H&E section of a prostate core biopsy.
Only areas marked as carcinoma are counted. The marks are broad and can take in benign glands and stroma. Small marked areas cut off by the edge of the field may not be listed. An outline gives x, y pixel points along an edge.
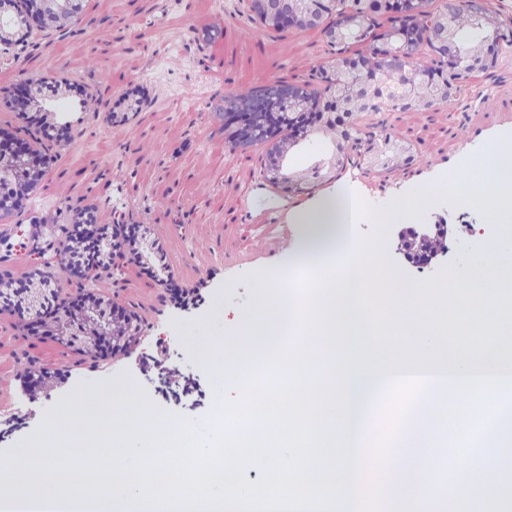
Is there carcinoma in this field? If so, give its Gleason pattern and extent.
Yes: adenocarcinoma of the prostate, Gleason pattern 3.
Pattern 3 in about 65% of the tissue.
Pattern 3:
0,0 0,328 94,363 125,362 153,343 143,305 158,314 187,306 184,276 136,184 115,170 81,173 73,158 92,139 156,137 172,86 162,76 60,82 49,48 87,34 99,0
107,0 137,39 146,39 162,24 180,45 213,68 222,68 234,50 236,34 223,17 224,0
241,222 277,225 345,177 374,188 413,180 428,143 400,128 435,122 448,94 476,94 511,59 511,1 244,0 288,58 215,96 217,142 260,156 239,188